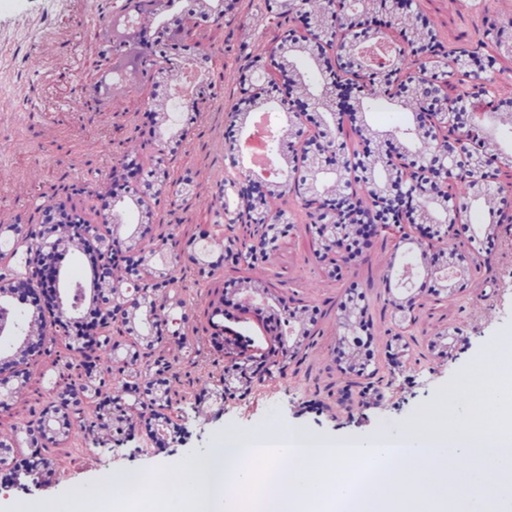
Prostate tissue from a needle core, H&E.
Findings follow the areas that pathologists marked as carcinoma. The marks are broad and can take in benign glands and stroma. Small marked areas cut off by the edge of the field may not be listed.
Adenocarcinoma of the prostate, Gleason pattern 4 in about 75% of the tissue.
No cribriform glands.